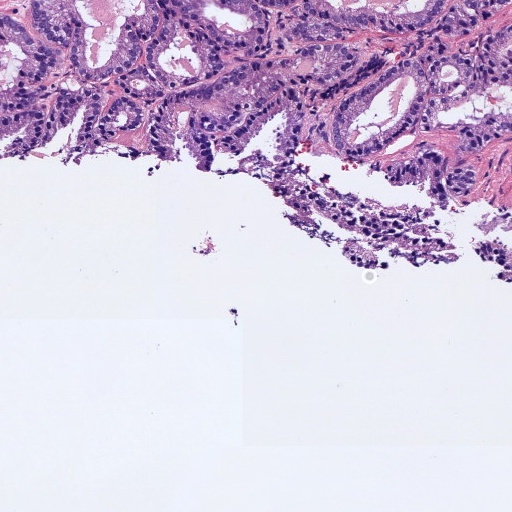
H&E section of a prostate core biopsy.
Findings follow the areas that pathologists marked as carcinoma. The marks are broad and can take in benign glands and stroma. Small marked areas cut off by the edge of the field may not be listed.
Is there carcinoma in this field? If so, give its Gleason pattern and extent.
Yes: prostatic adenocarcinoma, Gleason pattern 3.
Pattern 3 in nearly all of the tissue.